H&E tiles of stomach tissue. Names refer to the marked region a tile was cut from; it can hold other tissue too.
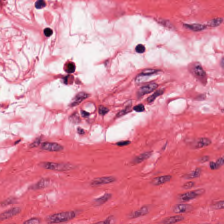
Region of muscle.
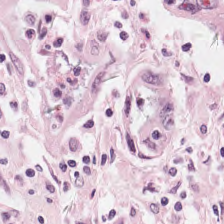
Region of stroma.
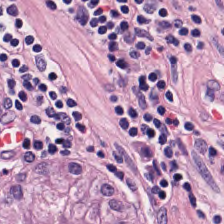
Region of lymphocyte aggregate.
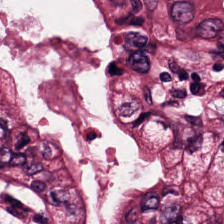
Region of tumor epithelium.
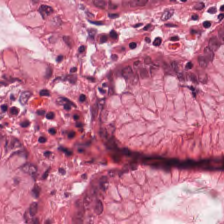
Region of normal mucosa.
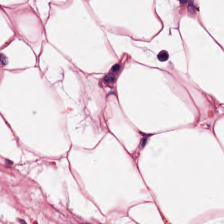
Region of adipose tissue.
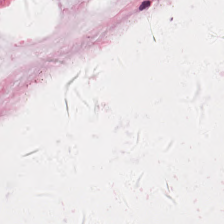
Region of mucus.
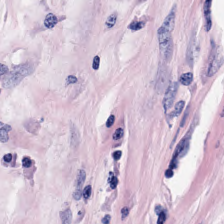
Region of stroma.